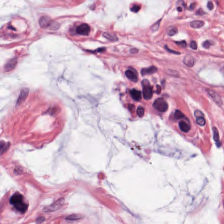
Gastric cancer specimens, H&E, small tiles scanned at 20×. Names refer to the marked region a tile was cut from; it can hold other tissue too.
Mucus.
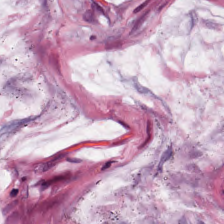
Mucus.
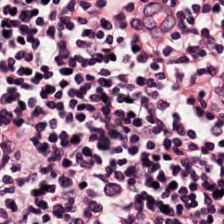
Lymphocyte aggregate.
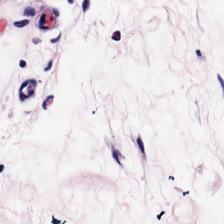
Mucus.